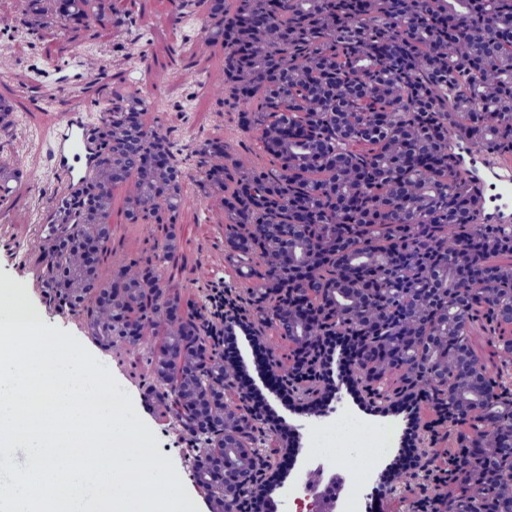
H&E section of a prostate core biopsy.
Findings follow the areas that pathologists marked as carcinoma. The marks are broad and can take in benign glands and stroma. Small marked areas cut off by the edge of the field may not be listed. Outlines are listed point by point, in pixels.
Adenocarcinoma, Gleason pattern 4 in about 55% and pattern 5 in about 10% of the tissue.
No cribriform glands.
Pattern 4:
229,0 211,230 244,327 308,394 356,316 371,390 431,384 469,438 423,455 398,511 511,511 511,445 468,439 511,440 511,0
Pattern 5:
7,0 28,34 44,37 57,29 60,0
136,104 117,122 103,172 88,195 79,228 47,252 38,281 40,300 52,312 72,313 90,299 102,278 101,263 115,236 113,205 120,189 133,176 121,206 124,223 134,226 141,220 158,236 117,269 92,308 92,343 96,350 113,357 149,344 160,329 176,329 187,301 184,288 178,285 184,237 169,225 183,206 187,190 183,183 177,184 175,167 163,150 168,131 158,129 148,141 147,123
112,0 160,21 182,21 208,4 208,0